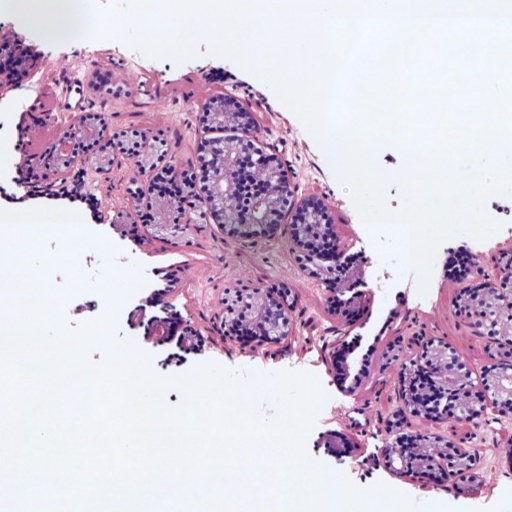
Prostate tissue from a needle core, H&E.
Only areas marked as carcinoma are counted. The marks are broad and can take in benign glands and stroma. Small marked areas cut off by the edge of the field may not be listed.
Adenocarcinoma of the prostate, Gleason pattern 4 in about 10% and pattern 3 in under 5% of the tissue.